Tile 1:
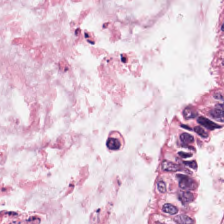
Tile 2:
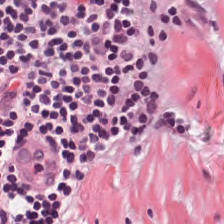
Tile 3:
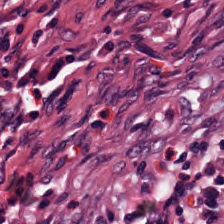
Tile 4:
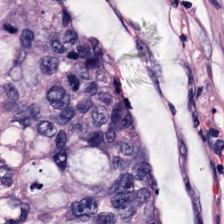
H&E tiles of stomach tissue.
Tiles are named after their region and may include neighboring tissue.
Tile 1: mucin.
Tile 2: lymphocyte aggregate.
Tile 3: stroma.
Tile 4: tumor epithelium.